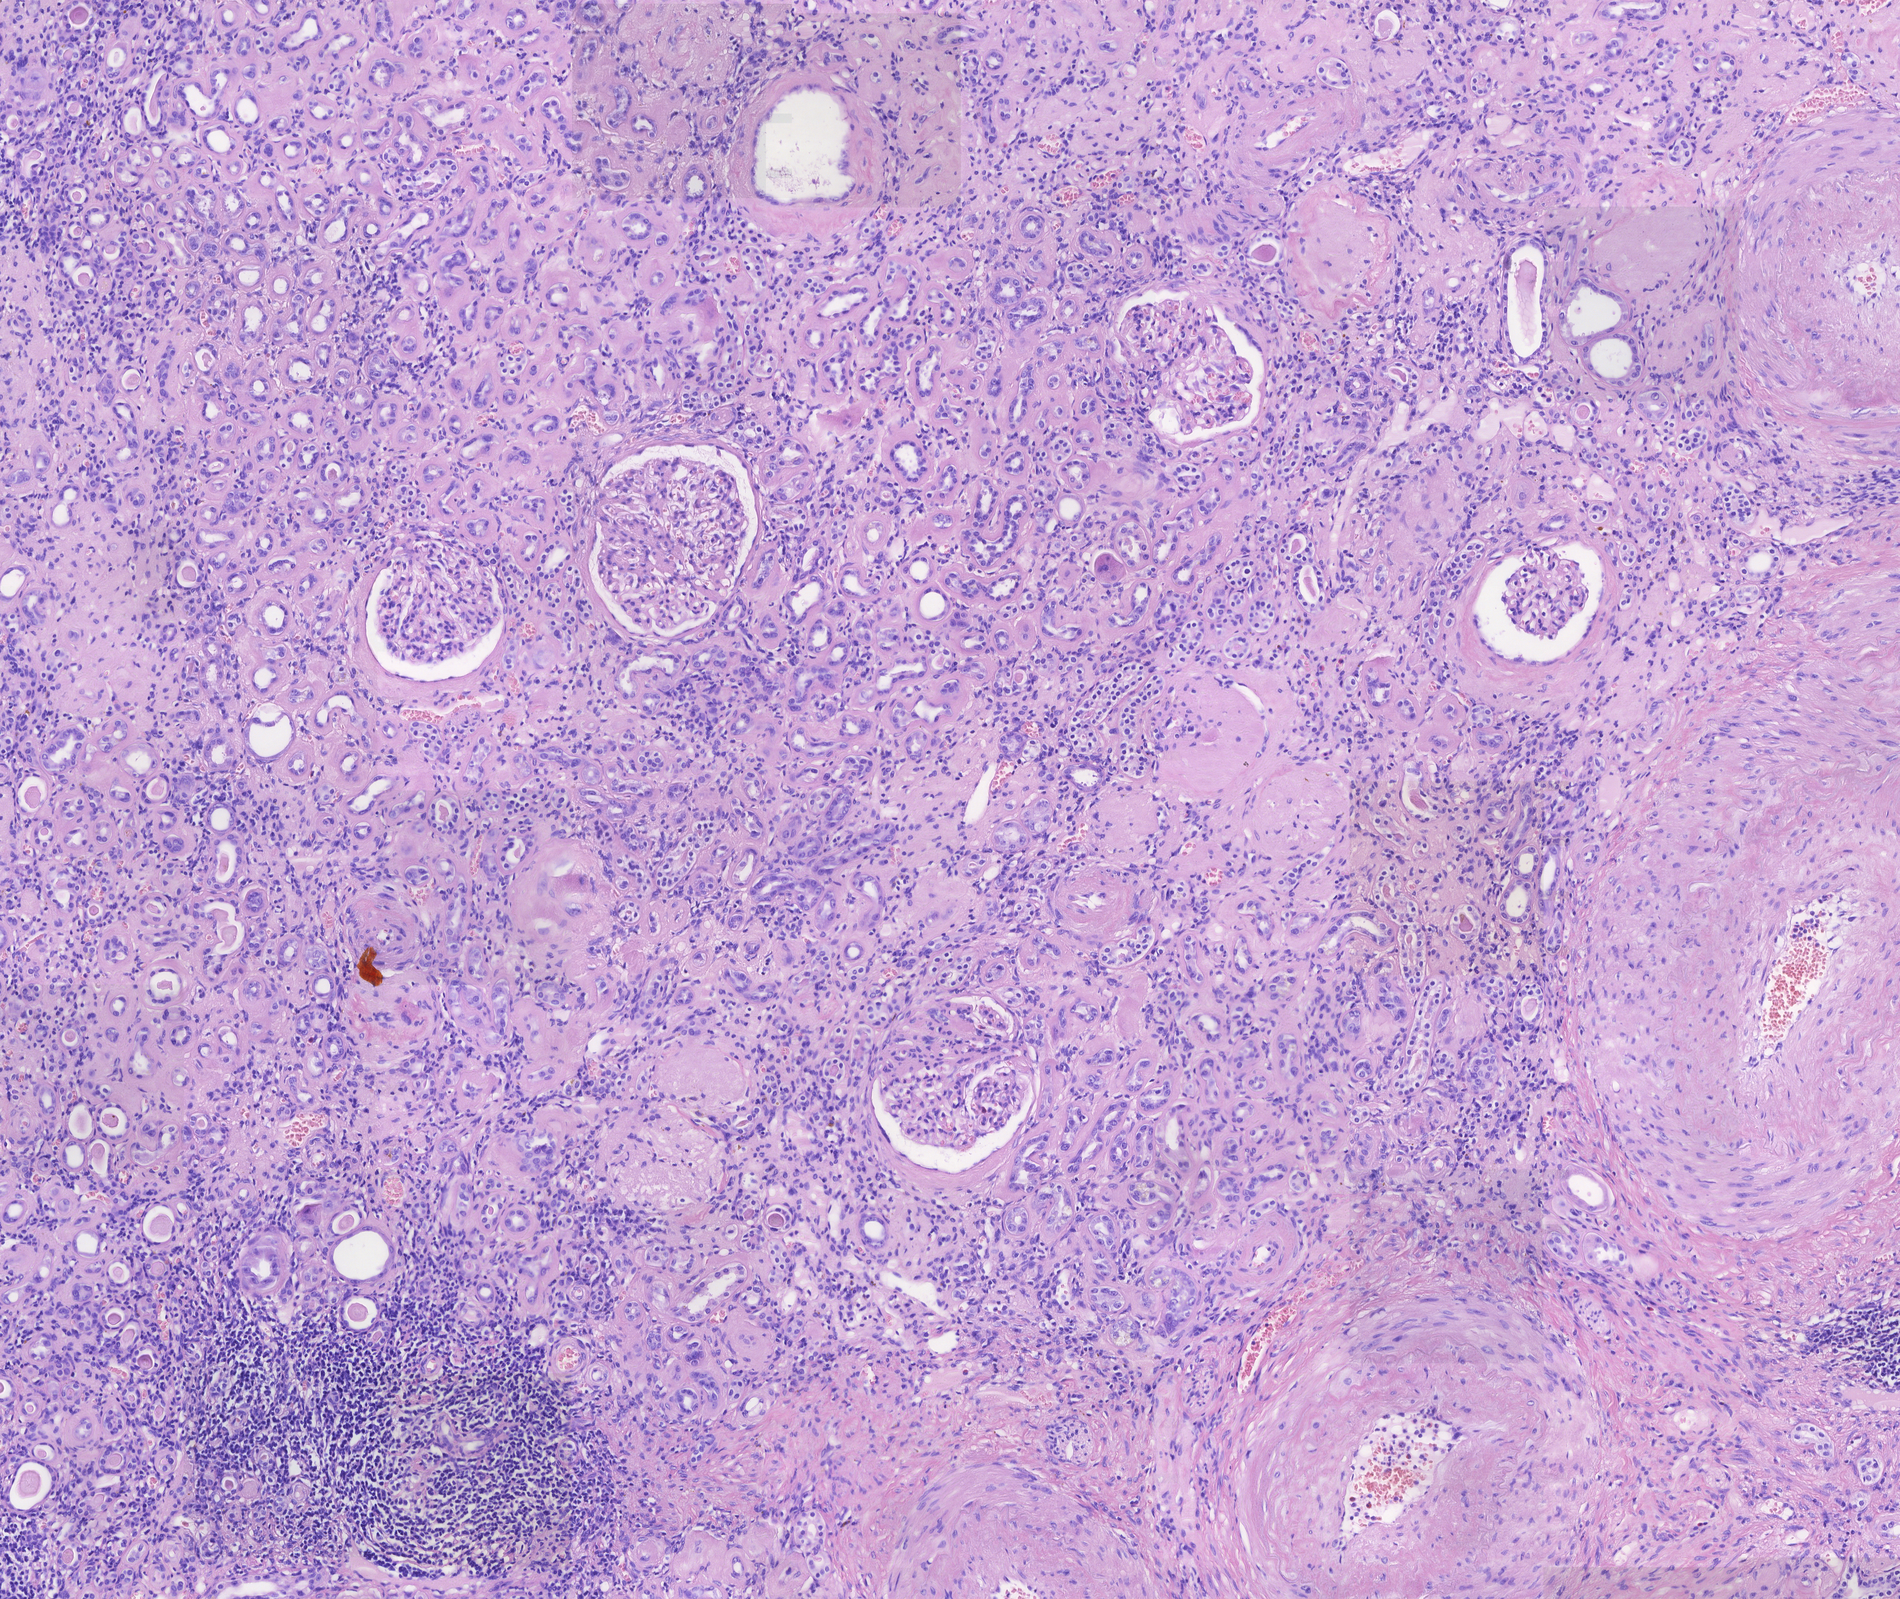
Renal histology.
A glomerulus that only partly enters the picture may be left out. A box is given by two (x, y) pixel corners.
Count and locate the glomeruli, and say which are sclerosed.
9 glomeruli: 5 non-sclerosed and 4 sclerotic, so 44% are sclerotic.
Non-sclerosed:
- (358, 534)-(510, 684)
- (579, 434)-(769, 637)
- (862, 995)-(1044, 1178)
- (1112, 280)-(1275, 452)
- (1470, 534)-(1614, 673)
Sclerotic:
- (593, 1107)-(736, 1217)
- (646, 1039)-(760, 1125)
- (1284, 185)-(1394, 313)
- (1580, 162)-(1716, 292)